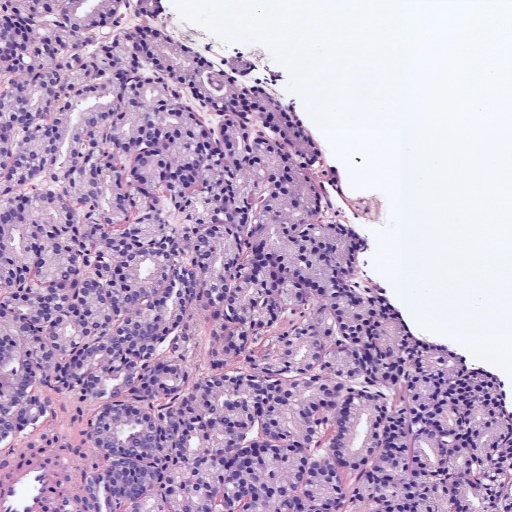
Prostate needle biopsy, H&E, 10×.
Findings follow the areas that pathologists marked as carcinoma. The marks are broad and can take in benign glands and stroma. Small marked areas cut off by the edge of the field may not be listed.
Adenocarcinoma, Gleason pattern 4 in nearly all of the tissue.
Cribriform pattern: absent.